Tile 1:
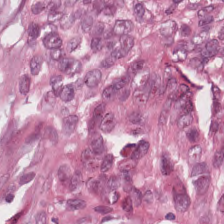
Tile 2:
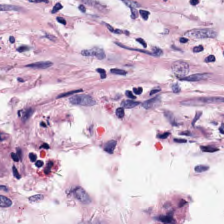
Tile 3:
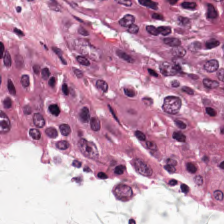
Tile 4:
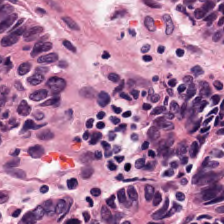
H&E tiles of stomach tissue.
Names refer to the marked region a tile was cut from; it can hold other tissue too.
Tile 1: tumor epithelium.
Tile 2: stroma.
Tile 3: tumor epithelium.
Tile 4: tumor epithelium.